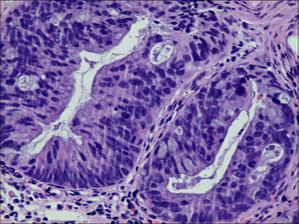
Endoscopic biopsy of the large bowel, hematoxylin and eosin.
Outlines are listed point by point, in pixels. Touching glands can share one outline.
Diagnosis: high-grade dysplasia (intraepithelial neoplasia).
Epithelium:
213,0 16,9 0,41 0,160 77,189 118,182 144,145 146,113 189,65 226,48 231,19
269,71 222,73 176,115 145,176 144,194 158,216 214,223 282,186 297,125 288,94